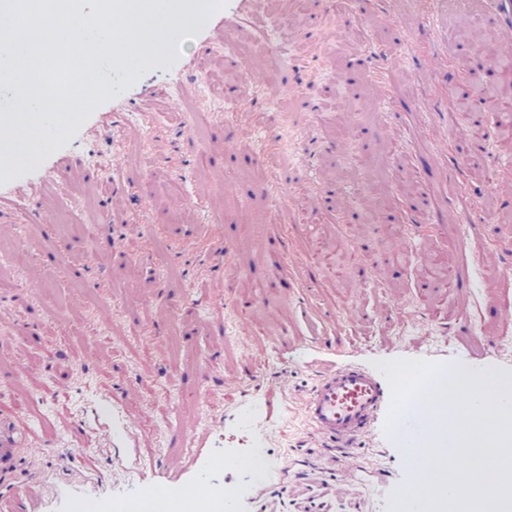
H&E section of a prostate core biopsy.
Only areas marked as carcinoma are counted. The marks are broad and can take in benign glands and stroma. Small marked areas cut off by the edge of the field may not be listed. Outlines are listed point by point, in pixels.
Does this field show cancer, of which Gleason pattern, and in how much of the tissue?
No carcinoma. Benign prostate.